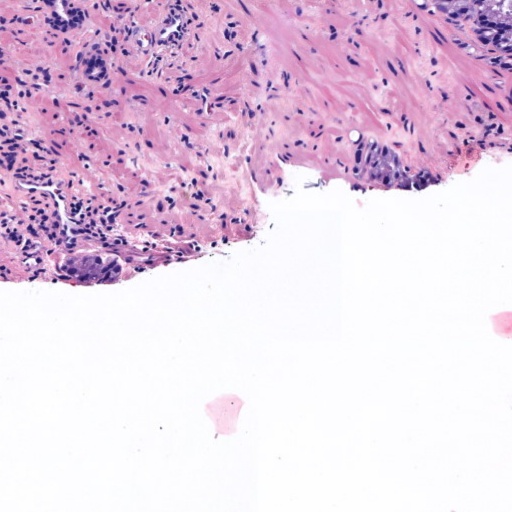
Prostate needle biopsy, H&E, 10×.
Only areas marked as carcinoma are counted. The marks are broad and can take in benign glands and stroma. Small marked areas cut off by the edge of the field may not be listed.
Diagnosis: prostatic adenocarcinoma
Gleason pattern 4: under 5% of the tissue
Cribriform pattern: absent.